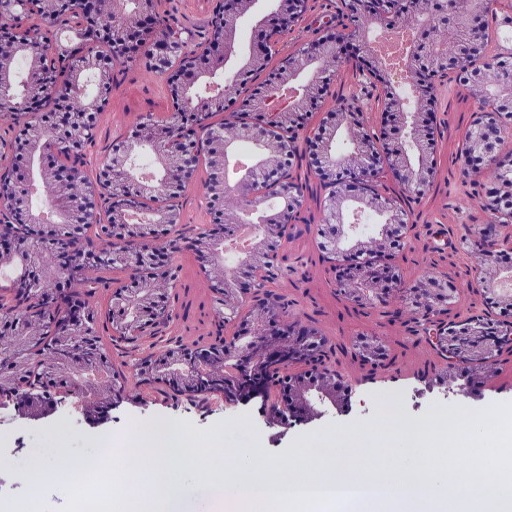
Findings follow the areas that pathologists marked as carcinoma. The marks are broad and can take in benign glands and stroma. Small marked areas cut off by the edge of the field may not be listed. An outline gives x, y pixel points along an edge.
Prostate tissue from a needle core, H&E.
Diagnosis: prostatic adenocarcinoma
Gleason pattern 4: nearly all of the tissue
No cribriform glands.
Pattern 4:
(0, 0) (0, 409) (231, 393) (289, 435) (346, 410) (345, 356) (511, 362) (498, 0); excluding (358, 262) (359, 263) (348, 275) (336, 283) (332, 291) (332, 299) (335, 305) (349, 311) (353, 311) (357, 314) (357, 317) (374, 317) (374, 314) (378, 312) (385, 313) (386, 315) (382, 321) (370, 328) (359, 328) (346, 338) (342, 352) (338, 344) (333, 343) (329, 337) (325, 335) (315, 313) (314, 306) (312, 305) (312, 295) (317, 287) (316, 286) (320, 283) (322, 278) (324, 278) (326, 272) (341, 272); excluding (460, 63) (458, 68) (452, 73) (452, 96) (467, 116) (463, 121) (463, 134) (465, 135) (466, 147) (448, 177) (442, 207) (444, 226) (452, 239) (452, 245) (449, 247) (443, 261) (434, 267) (429, 267) (420, 276) (413, 278) (404, 278) (400, 272) (398, 263) (387, 257) (366, 259) (362, 263) (359, 263) (358, 261) (363, 256) (368, 256) (372, 252) (386, 252) (390, 248) (397, 248) (413, 239) (422, 218) (422, 211) (428, 206) (431, 199) (439, 193) (441, 187) (441, 168) (439, 165) (441, 146) (439, 143) (439, 123) (436, 121) (436, 77) (443, 71) (445, 72)